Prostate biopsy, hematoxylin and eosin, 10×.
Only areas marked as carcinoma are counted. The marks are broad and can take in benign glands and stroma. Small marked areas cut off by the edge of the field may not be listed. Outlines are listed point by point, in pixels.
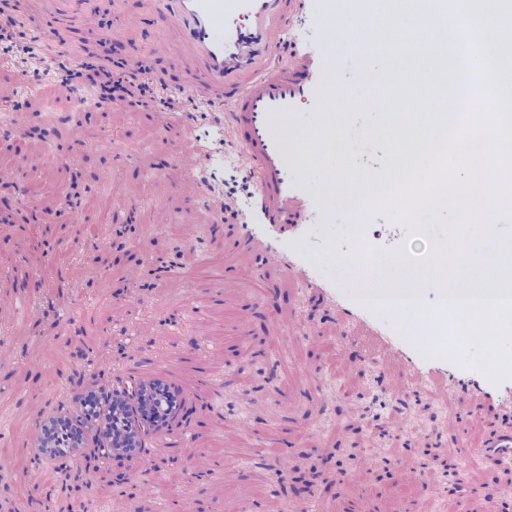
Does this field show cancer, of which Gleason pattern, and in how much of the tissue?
Benign prostatic tissue; no carcinoma.